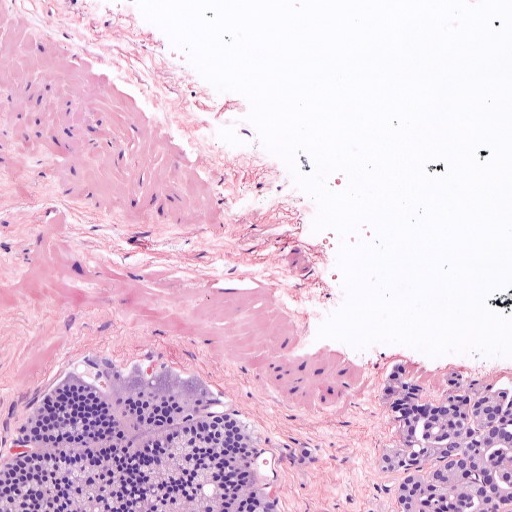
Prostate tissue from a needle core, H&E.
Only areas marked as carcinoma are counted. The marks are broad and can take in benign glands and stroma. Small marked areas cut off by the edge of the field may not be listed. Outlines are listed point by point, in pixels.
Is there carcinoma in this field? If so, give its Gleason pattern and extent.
Yes: adenocarcinoma, Gleason pattern 4.
Pattern 4 in about 30% of the tissue.
There is a cribriform component.
Pattern 4:
0,453 0,511 281,511 266,436 193,369 155,355 76,360
388,365 383,389 401,445 378,447 372,472 400,480 397,511 511,511 511,397 491,392 509,390 446,371 440,403 421,406 420,383 404,380 402,361